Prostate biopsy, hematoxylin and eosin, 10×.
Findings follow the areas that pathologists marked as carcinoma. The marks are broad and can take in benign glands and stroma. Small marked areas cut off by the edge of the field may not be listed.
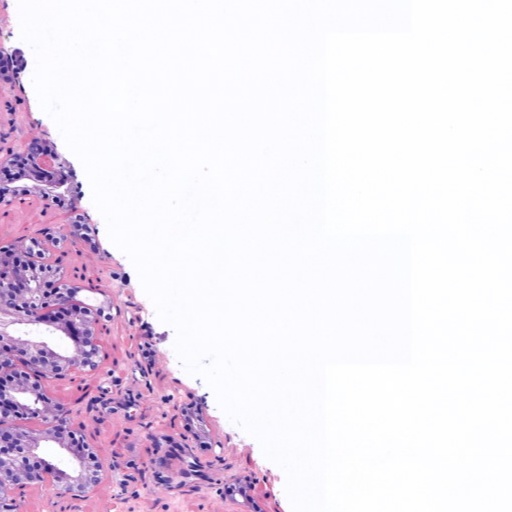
Prostatic adenocarcinoma, Gleason pattern 4 in about 80% of the tissue.
No cribriform glands.